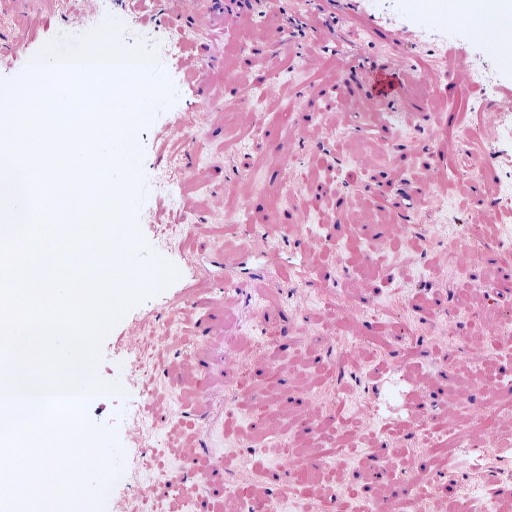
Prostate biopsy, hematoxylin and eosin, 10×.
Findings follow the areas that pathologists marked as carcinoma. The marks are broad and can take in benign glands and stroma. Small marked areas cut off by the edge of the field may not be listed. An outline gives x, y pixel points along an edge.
No carcinoma. Benign prostate.